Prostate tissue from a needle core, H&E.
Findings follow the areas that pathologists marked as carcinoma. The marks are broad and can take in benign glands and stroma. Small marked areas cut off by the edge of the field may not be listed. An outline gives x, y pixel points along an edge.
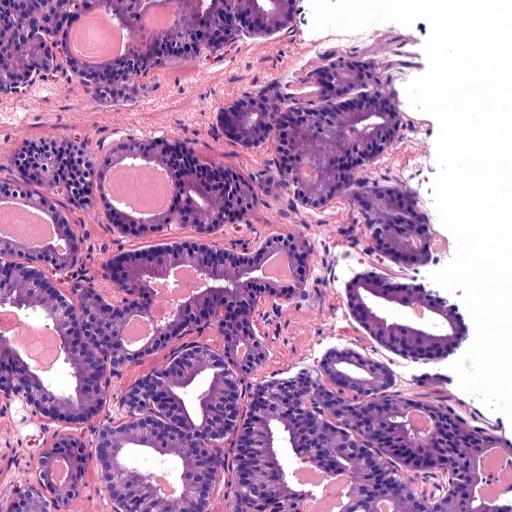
Diagnosis: adenocarcinoma of the prostate
Gleason pattern 4: about 20% of the tissue
Gleason pattern 3: about 10% of the tissue
Pattern 4:
(0, 93) (14, 96) (36, 78) (58, 77) (46, 38) (60, 40) (70, 76) (97, 90) (141, 78) (161, 58) (191, 60) (199, 49) (209, 58) (240, 39) (255, 45) (281, 42) (295, 27) (292, 0) (0, 0)
(241, 399) (233, 474) (257, 511) (490, 511) (476, 504) (477, 459) (511, 449) (415, 394) (339, 402) (307, 369)
Pattern 3:
(0, 261) (0, 396) (19, 395) (27, 406) (0, 443) (0, 481) (35, 475) (50, 503) (67, 511) (88, 471) (81, 433) (107, 403) (101, 382) (108, 365) (53, 284) (24, 262)